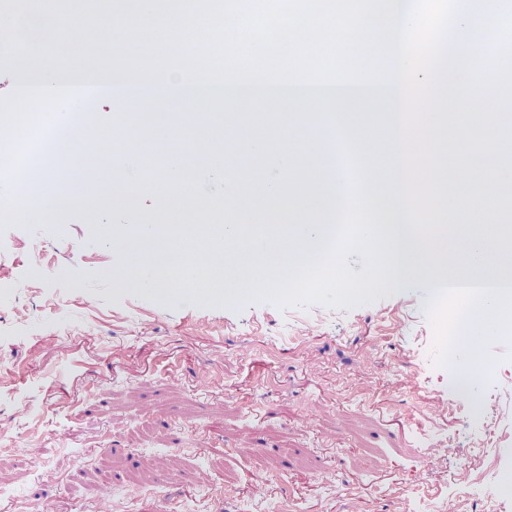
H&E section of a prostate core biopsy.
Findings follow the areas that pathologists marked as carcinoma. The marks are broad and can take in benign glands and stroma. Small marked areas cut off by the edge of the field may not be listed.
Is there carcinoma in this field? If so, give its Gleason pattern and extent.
Benign prostatic tissue; no carcinoma.